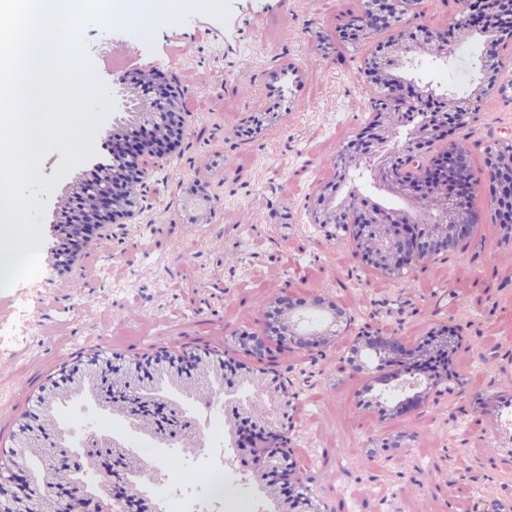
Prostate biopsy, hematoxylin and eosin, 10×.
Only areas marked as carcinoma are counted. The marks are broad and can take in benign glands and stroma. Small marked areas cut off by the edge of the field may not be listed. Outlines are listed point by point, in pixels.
Adenocarcinoma of the prostate, Gleason pattern 3 in about 5% of the tissue.
Pattern 3:
227,332 233,349 264,364 348,342 345,367 349,372 376,376 360,388 356,400 362,411 375,412 378,423 406,416 431,401 434,392 444,397 475,380 457,372 456,354 469,335 468,328 437,323 419,331 408,346 401,345 399,337 388,337 386,330 368,330 354,336 349,332 356,317 345,305 322,293 278,293 266,303 262,330 253,334 240,324